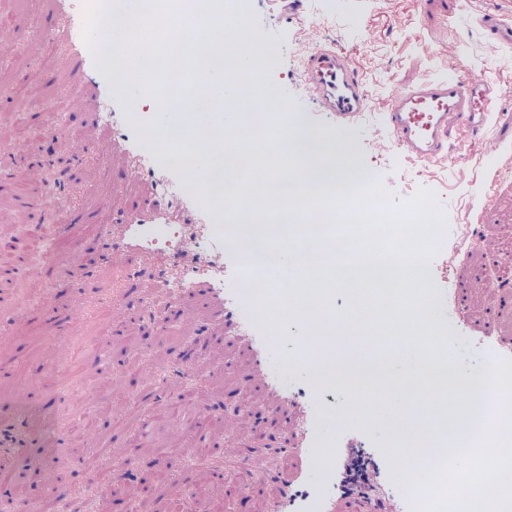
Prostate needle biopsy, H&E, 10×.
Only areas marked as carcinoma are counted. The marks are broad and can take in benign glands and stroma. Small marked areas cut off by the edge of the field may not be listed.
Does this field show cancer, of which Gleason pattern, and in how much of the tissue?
No carcinoma. Benign prostate.